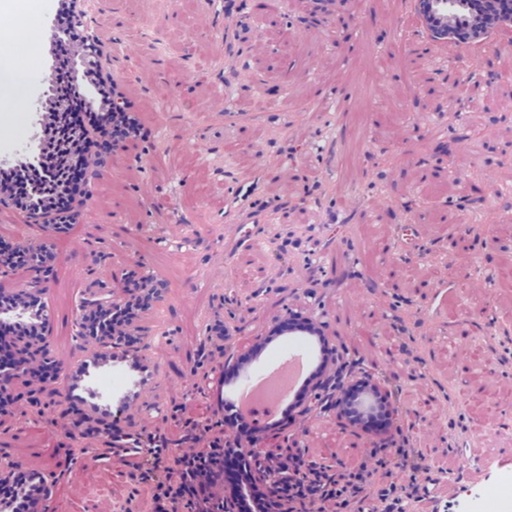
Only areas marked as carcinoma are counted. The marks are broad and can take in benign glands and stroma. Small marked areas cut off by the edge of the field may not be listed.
Prostate biopsy, hematoxylin and eosin, 10×.
No carcinoma. Benign prostate.